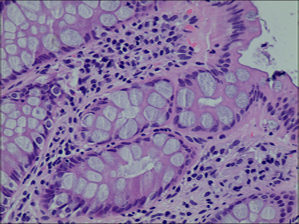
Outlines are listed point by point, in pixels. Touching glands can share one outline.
Colorectal mucosa, biopsy, H&E.
Findings: bland colorectal crypts without dysplasia.
Glands:
0,84 98,38 156,0 0,0
56,83 30,84 0,97 0,221 48,136 57,107 68,101
194,145 159,131 152,138 74,155 57,167 44,205 51,213 94,217 134,211 183,176
267,73 230,63 220,71 187,75 177,86 167,79 134,83 103,94 86,108 82,130 88,141 105,143 168,119 192,130 227,129 247,109 255,86
298,195 293,191 251,195 217,212 206,223 287,223 298,212